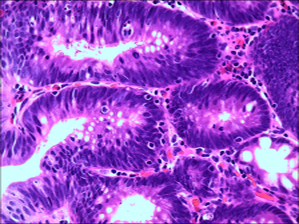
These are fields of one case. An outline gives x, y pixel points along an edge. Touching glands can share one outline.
Endoscopic biopsy of the large bowel, hematoxylin and eosin.
Glands in the picture above:
(0, 0) (0, 70) (35, 86) (90, 79) (164, 87) (214, 71) (226, 44) (203, 22) (141, 0)
(0, 134) (0, 223) (188, 223) (190, 215) (177, 192) (216, 196) (217, 171) (201, 159) (183, 156) (173, 173) (113, 178) (87, 169) (93, 164) (158, 169) (166, 159) (164, 108) (145, 92) (95, 86) (50, 91) (25, 110) (17, 138) (8, 131)
(263, 99) (250, 86) (232, 80) (189, 83) (174, 89) (170, 113) (190, 146) (219, 149) (238, 135) (247, 138) (269, 127)
(183, 0) (206, 17) (218, 17) (234, 23) (263, 19) (270, 0)
(288, 216) (280, 209) (273, 207) (267, 203) (256, 201) (244, 203) (237, 206) (222, 205) (214, 211) (214, 216) (212, 219) (203, 220) (201, 223) (292, 223)
(225, 189) (228, 195) (236, 199) (247, 199) (252, 194) (252, 191) (249, 187) (249, 182) (247, 180) (232, 180) (227, 183)
(235, 148) (235, 161) (241, 172) (274, 190) (298, 198) (298, 146) (262, 134)
(281, 15) (251, 41) (254, 75) (265, 83) (282, 125) (298, 138) (298, 19)
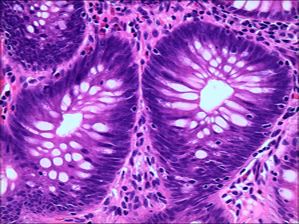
Glands in the picture above:
(0, 0) (0, 34) (8, 53) (32, 70) (55, 67) (69, 59) (90, 19) (82, 0)
(127, 39) (96, 37) (55, 83) (27, 81) (0, 125) (0, 223) (21, 223) (23, 209) (75, 211) (102, 200) (129, 153) (138, 80)
(276, 52) (207, 22) (157, 41) (142, 91) (171, 203) (142, 223) (233, 223) (219, 188) (262, 144) (292, 86)
(213, 0) (215, 4) (247, 17) (298, 20) (297, 0)
(298, 133) (286, 147) (274, 183) (279, 212) (287, 223) (298, 223)
The findings are those of low-grade dysplasia (intraepithelial neoplasia).